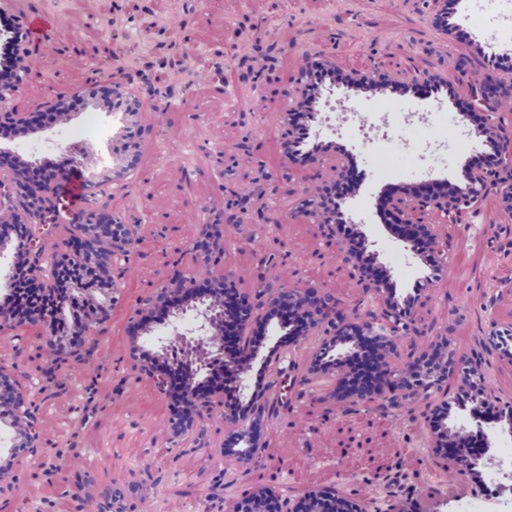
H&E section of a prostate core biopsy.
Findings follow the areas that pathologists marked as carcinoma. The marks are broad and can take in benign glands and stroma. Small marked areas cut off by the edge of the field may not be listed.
No carcinoma. Benign prostate.